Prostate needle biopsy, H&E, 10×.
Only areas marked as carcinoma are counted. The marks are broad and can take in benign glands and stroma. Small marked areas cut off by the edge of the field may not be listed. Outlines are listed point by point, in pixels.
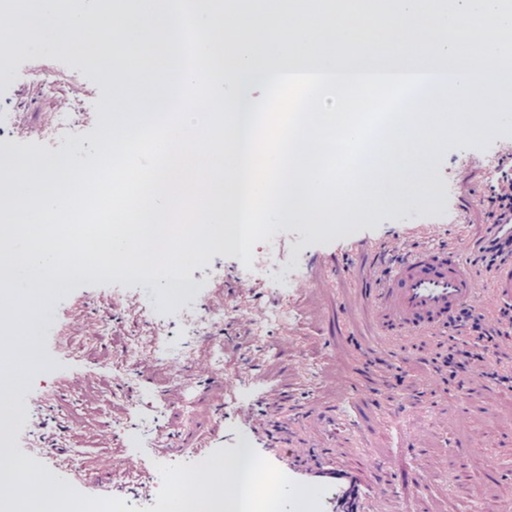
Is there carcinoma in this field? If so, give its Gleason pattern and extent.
Benign prostatic tissue; no carcinoma.